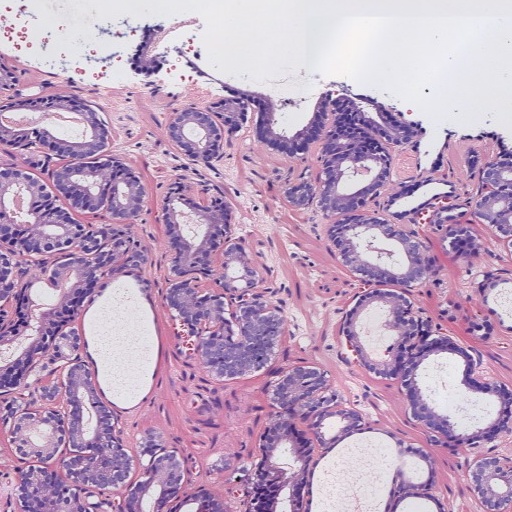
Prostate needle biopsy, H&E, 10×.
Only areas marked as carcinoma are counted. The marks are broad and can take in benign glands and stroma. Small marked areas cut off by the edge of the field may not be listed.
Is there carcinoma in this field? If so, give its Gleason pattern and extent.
Yes: adenocarcinoma, Gleason pattern 3.
Pattern 3 in nearly all of the tissue.